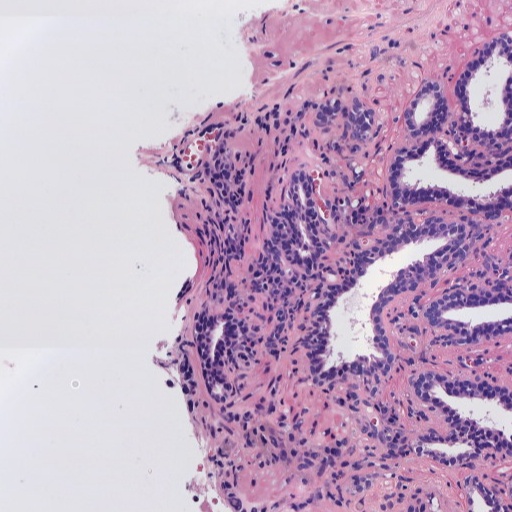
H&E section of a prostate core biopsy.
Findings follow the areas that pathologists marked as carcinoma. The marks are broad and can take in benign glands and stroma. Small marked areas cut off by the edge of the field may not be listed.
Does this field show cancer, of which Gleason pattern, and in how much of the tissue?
Benign prostatic tissue; no carcinoma.